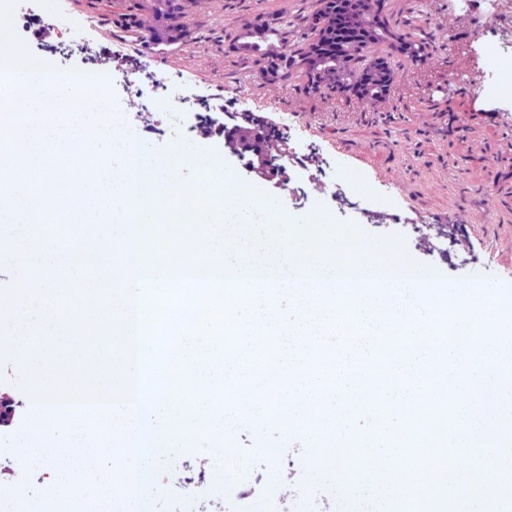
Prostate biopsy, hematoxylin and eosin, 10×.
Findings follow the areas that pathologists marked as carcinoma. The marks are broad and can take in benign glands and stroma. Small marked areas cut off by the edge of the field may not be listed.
Diagnosis: prostatic adenocarcinoma
Gleason pattern 4: about 25% of the tissue